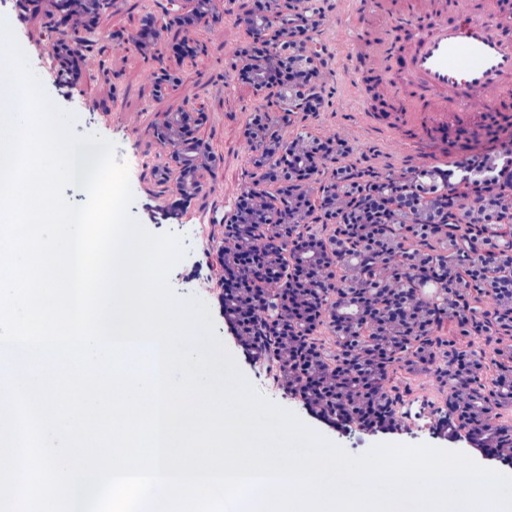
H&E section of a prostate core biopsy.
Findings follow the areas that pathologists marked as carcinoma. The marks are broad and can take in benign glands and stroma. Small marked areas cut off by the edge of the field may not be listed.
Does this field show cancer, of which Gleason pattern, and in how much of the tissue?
Yes: adenocarcinoma of the prostate, Gleason pattern 4.
Pattern 4 in about 90% of the tissue.